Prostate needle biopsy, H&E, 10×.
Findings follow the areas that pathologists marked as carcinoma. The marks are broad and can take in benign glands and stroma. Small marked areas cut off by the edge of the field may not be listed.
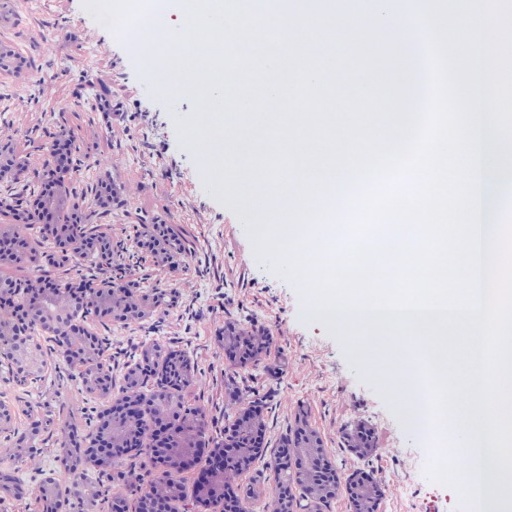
Prostatic adenocarcinoma, Gleason pattern 4 in about 90% of the tissue.
Cribriform pattern: absent.